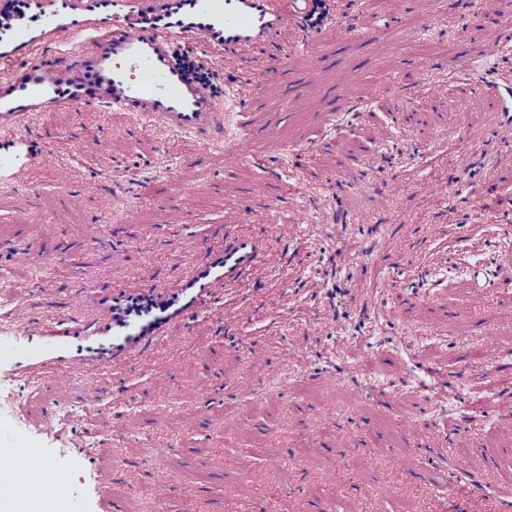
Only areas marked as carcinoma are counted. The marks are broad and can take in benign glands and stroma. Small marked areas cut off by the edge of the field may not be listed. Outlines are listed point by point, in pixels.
Prostate needle biopsy, H&E, 10×.
Benign prostatic tissue; no carcinoma.